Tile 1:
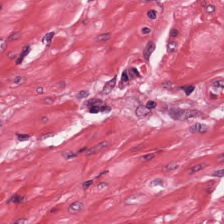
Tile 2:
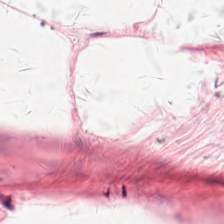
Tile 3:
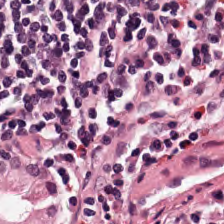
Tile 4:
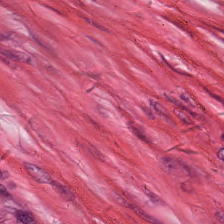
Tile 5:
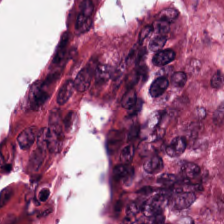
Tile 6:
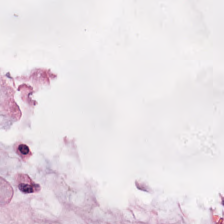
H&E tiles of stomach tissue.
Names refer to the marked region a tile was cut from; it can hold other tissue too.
Tile 1: muscle.
Tile 2: adipose tissue.
Tile 3: lymphocyte aggregate.
Tile 4: muscle.
Tile 5: tumor epithelium.
Tile 6: mucus.